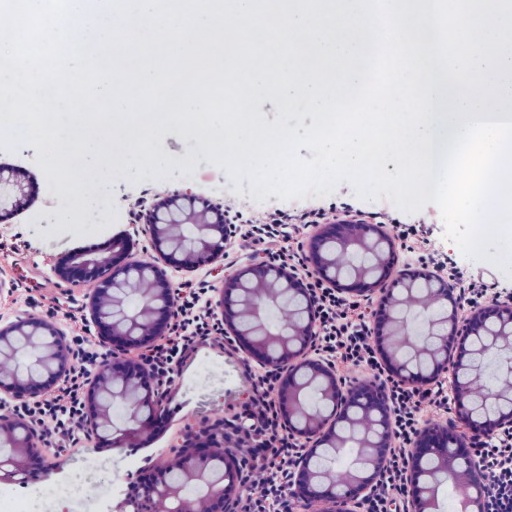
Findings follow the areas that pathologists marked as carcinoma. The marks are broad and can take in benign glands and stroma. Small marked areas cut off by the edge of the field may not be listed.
H&E section of a prostate core biopsy.
No carcinoma. Benign prostate.